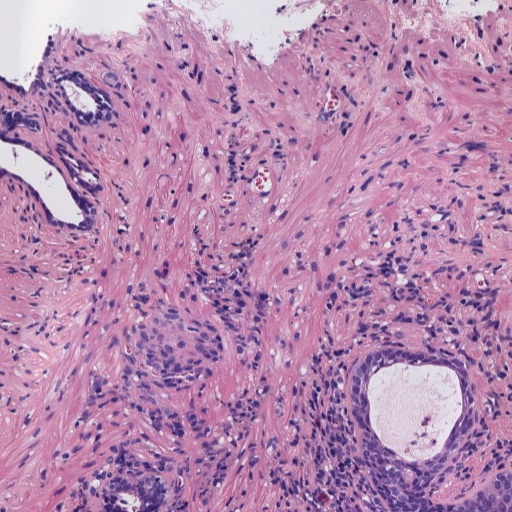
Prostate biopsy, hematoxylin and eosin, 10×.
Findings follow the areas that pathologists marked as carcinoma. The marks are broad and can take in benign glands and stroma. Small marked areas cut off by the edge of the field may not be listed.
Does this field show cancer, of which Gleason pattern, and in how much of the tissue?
Benign prostatic tissue; no carcinoma.